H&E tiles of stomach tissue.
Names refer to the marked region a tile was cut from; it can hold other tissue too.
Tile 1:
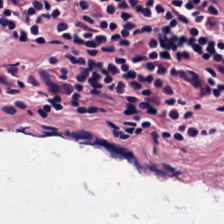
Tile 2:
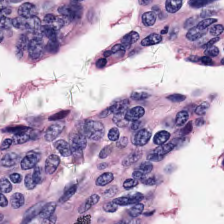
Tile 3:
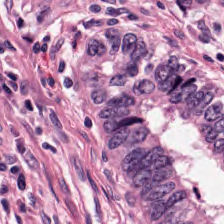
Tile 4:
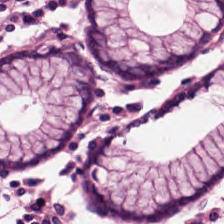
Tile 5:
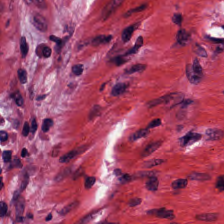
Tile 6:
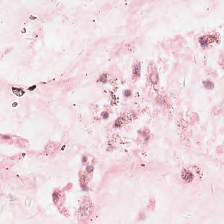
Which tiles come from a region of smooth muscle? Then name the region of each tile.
Tile 5.
Tile 1: lymphocyte aggregate.
Tile 2: tumor epithelium.
Tile 3: tumor epithelium.
Tile 4: normal gastric mucosa.
Tile 5: smooth muscle.
Tile 6: mucin.